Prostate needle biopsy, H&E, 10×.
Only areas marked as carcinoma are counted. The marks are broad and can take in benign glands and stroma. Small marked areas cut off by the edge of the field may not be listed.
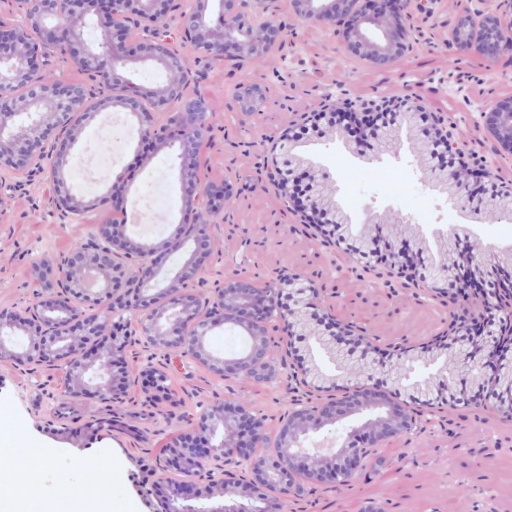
Diagnosis: prostatic adenocarcinoma
Gleason pattern 3: about 55% of the tissue